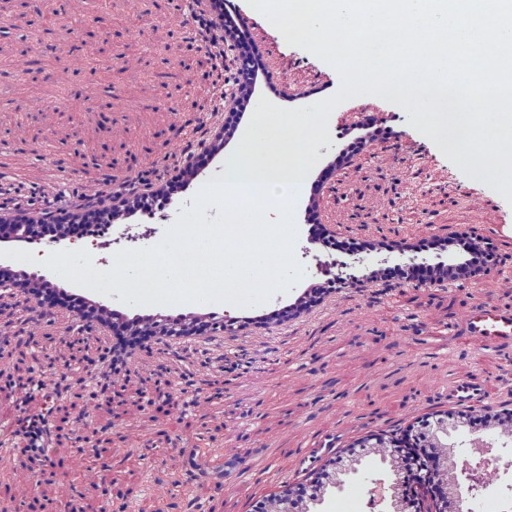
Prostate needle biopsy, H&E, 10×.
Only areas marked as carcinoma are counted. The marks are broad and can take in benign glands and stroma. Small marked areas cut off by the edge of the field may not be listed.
No carcinoma. Benign prostate.